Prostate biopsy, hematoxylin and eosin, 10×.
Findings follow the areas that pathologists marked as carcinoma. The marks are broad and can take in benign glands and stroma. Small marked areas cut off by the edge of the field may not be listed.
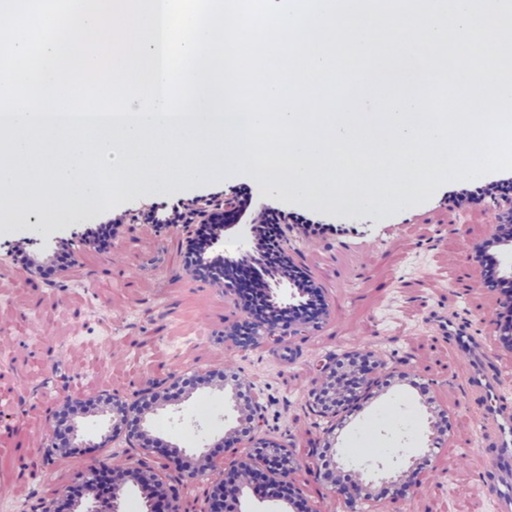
No carcinoma. Benign prostate.